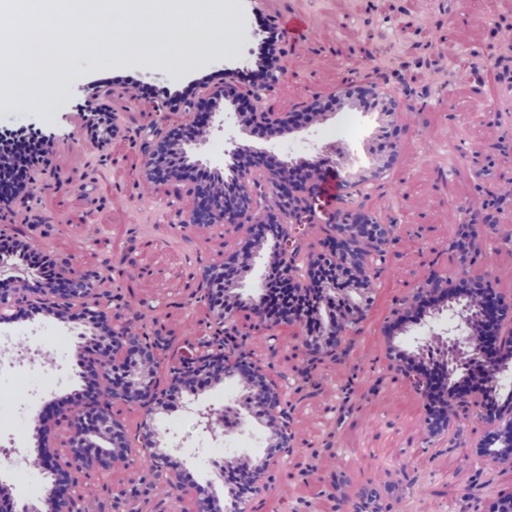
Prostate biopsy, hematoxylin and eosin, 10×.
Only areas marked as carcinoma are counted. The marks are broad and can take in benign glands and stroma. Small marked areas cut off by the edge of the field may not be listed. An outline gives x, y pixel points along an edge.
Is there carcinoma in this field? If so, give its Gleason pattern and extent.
No carcinoma. Benign prostate.